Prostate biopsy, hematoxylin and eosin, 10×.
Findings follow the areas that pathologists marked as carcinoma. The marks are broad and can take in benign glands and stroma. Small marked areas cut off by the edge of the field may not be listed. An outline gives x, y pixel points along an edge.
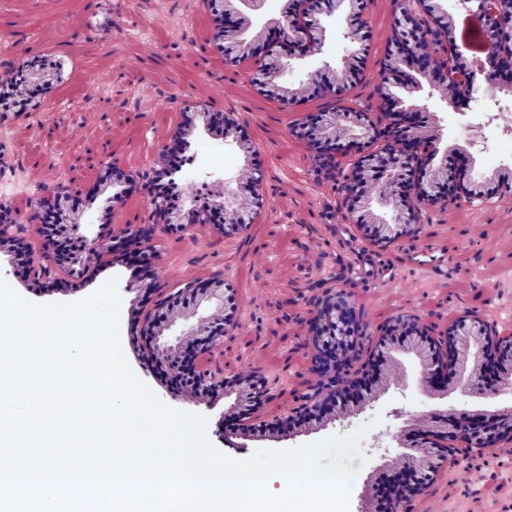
No carcinoma. Benign prostate.